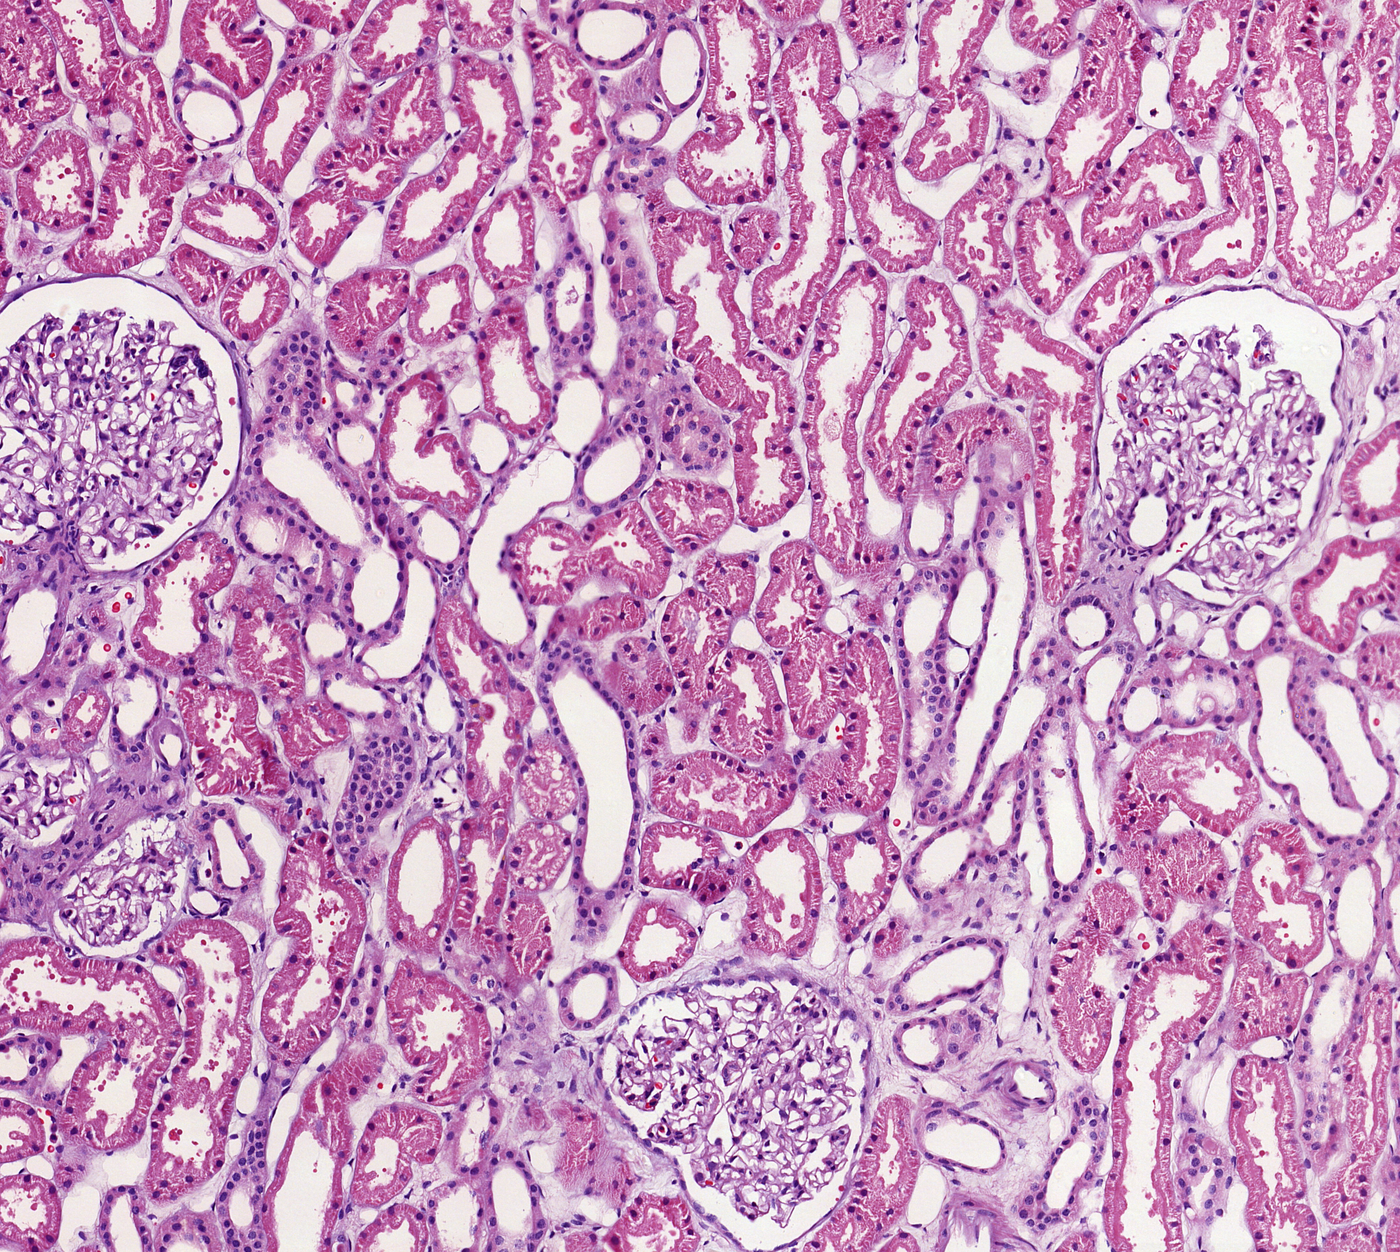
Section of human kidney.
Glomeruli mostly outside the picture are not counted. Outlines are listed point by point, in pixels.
4 glomeruli, none sclerosed.
Normal:
- 50,269 0,298 0,548 79,576 160,570 228,518 255,450 249,365 206,298 134,267 (cut by the edge)
- 175,810 147,808 65,868 44,914 64,960 116,964 164,944 189,905 198,854
- 623,1013 594,1079 731,1251 804,1251 854,1206 881,1144 886,1071 876,1005 819,968 748,961 681,980
- 1234,271 1147,306 1095,373 1075,461 1086,549 1260,606 1326,547 1359,370 1324,289